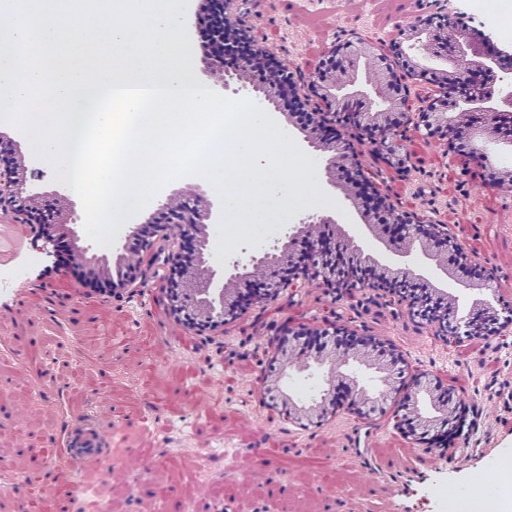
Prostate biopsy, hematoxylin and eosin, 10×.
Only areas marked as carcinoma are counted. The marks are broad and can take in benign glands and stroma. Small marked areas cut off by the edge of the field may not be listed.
No carcinoma. Benign prostate.